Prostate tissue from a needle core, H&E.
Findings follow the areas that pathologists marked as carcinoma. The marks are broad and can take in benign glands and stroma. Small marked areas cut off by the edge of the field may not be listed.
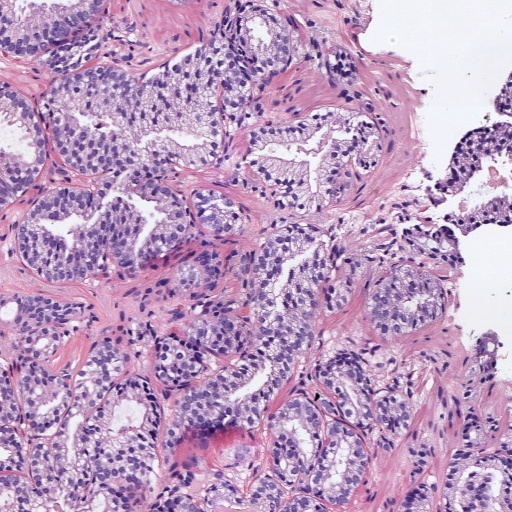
Prostatic adenocarcinoma, Gleason pattern 3 in about 5% and pattern 4 in under 5% of the tissue.